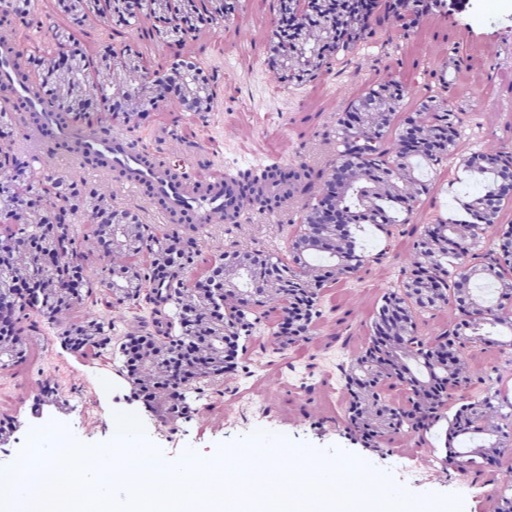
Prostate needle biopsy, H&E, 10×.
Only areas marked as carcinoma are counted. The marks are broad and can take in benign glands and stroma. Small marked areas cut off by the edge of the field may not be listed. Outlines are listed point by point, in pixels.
Prostatic adenocarcinoma, Gleason pattern 4 in about 60% of the tissue.
Pattern 4:
511,153 473,145 474,108 454,89 416,96 387,70 354,81 330,103 321,163 284,227 295,300 271,331 261,329 291,298 277,253 253,240 188,243 148,226 35,147 0,104 0,458 26,421 57,413 81,432 101,426 123,386 267,330 275,359 326,389 331,420 352,441 411,441 459,382 464,342 451,290 509,206
27,80 47,109 75,124 141,122 170,100 198,116 221,102 223,88 195,43 252,0 39,0 23,44